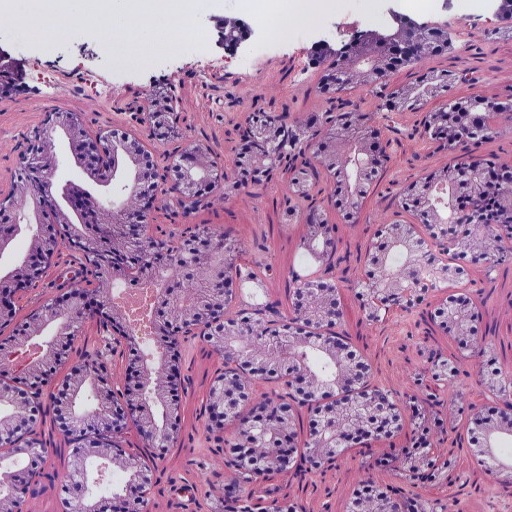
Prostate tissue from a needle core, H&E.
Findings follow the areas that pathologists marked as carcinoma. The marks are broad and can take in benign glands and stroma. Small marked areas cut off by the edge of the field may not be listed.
Diagnosis: adenocarcinoma of the prostate
Gleason pattern 4: about 85% of the tissue
No cribriform glands.